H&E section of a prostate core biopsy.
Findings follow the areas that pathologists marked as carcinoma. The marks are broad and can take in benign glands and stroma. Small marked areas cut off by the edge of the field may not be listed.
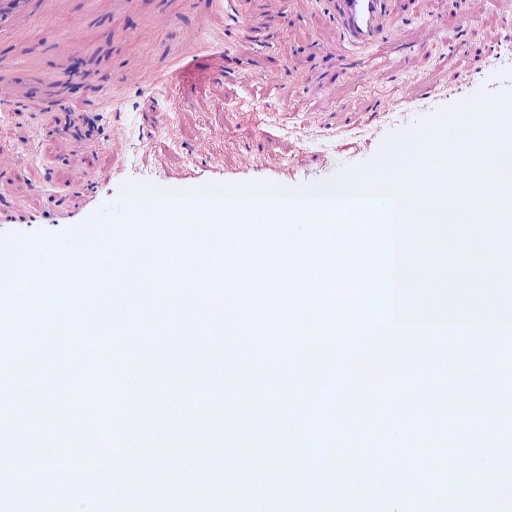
No carcinoma. Benign prostate.